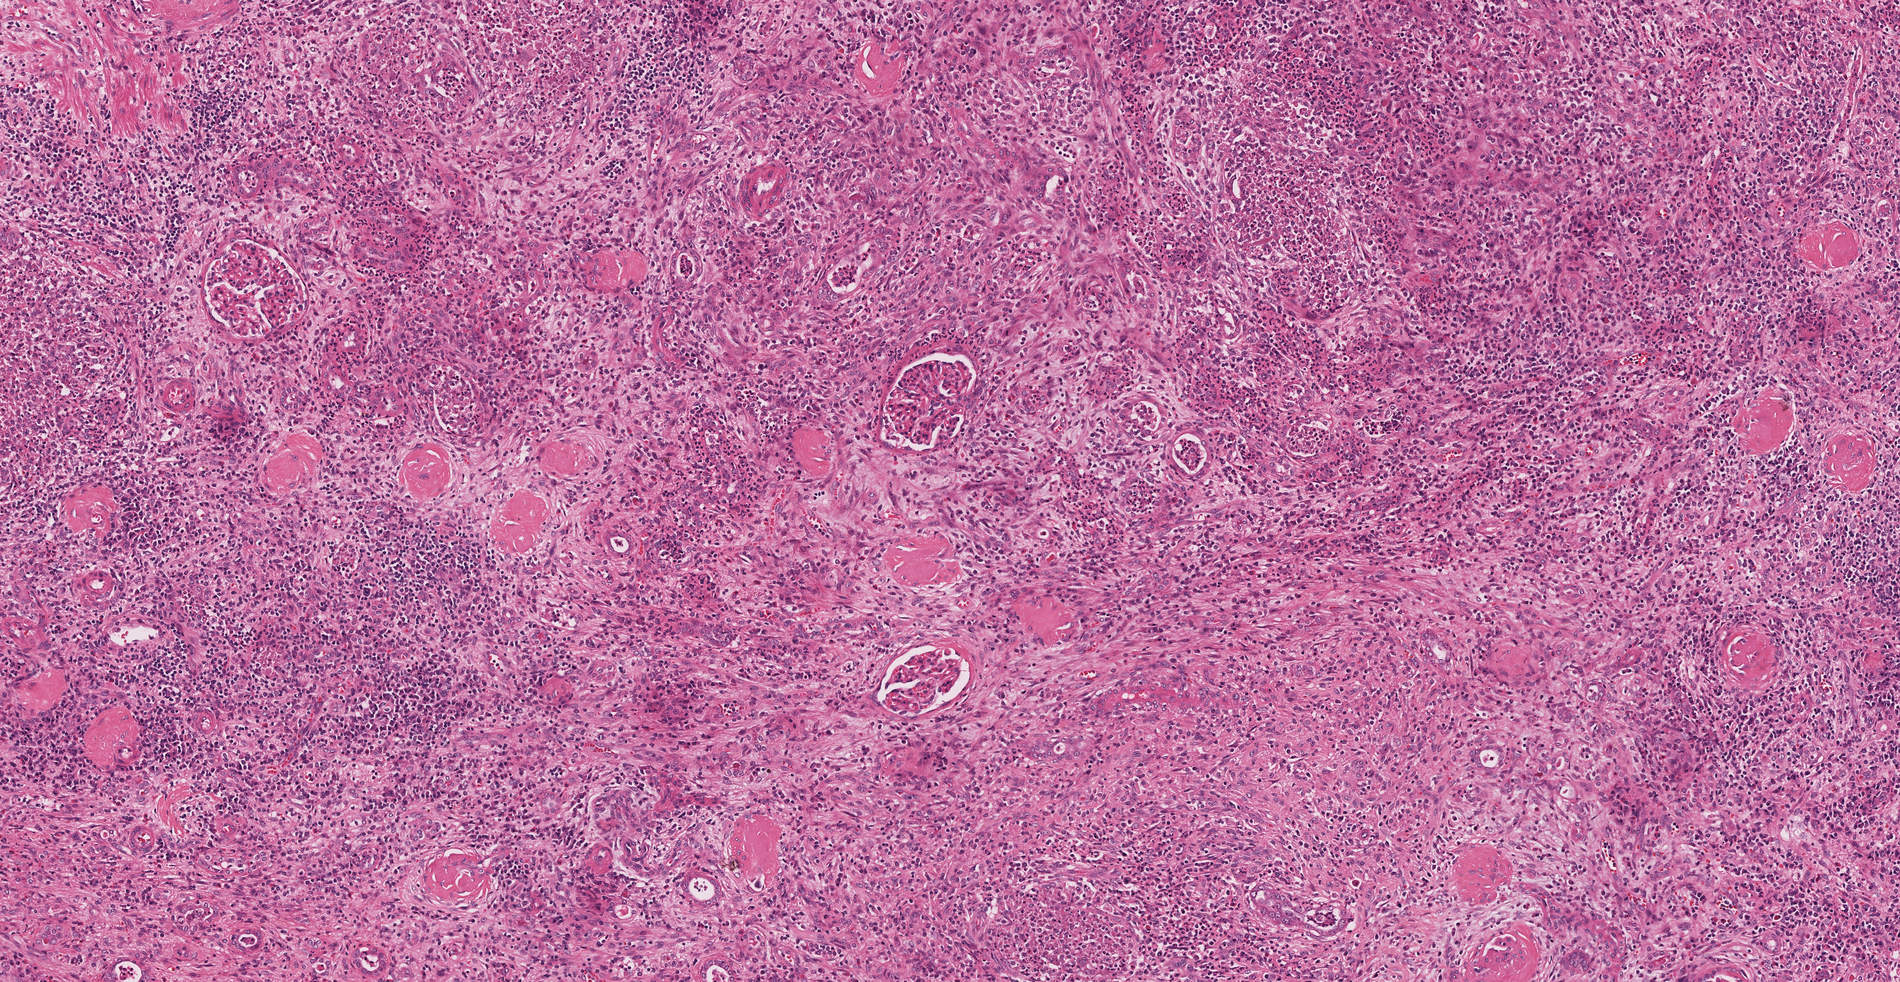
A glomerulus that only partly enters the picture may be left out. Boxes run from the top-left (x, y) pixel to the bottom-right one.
Section of human kidney stained with hematoxylin and eosin.
25 glomeruli: 5 normal and 20 sclerosed, so 80% are sclerosed.
Normal:
- (200, 236) to (310, 350)
- (429, 364) to (485, 439)
- (826, 241) to (875, 294)
- (874, 342) to (979, 457)
- (875, 639) to (982, 727)
Sclerosed:
- (13, 667) to (71, 712)
- (58, 479) to (120, 540)
- (82, 700) to (146, 775)
- (263, 428) to (325, 495)
- (397, 440) to (456, 504)
- (419, 848) to (496, 909)
- (486, 489) to (553, 558)
- (540, 435) to (601, 485)
- (587, 244) to (649, 296)
- (726, 812) to (790, 895)
- (789, 416) to (840, 483)
- (852, 44) to (913, 100)
- (877, 531) to (964, 602)
- (1009, 594) to (1082, 648)
- (1444, 842) to (1513, 901)
- (1465, 915) to (1545, 981) (cut by the edge)
- (1717, 625) to (1774, 691)
- (1732, 385) to (1788, 452)
- (1786, 223) to (1860, 268)
- (1821, 433) to (1882, 490)